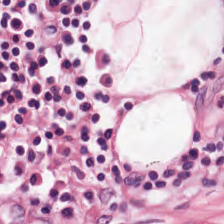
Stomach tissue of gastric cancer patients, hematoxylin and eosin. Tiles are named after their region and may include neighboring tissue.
Region of lymphocyte aggregate.
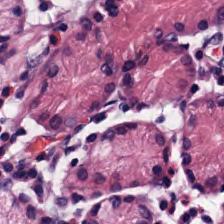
Region of normal mucosa.
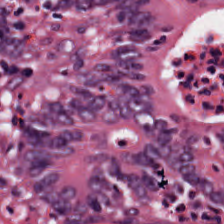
Region of tumor epithelium.
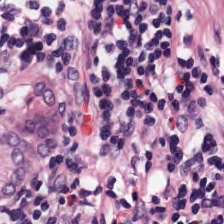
Region of lymphocyte aggregate.
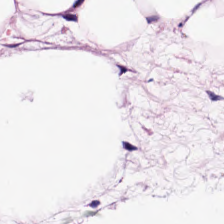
Region of adipose tissue.
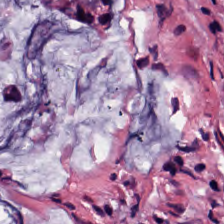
Region of mucus.